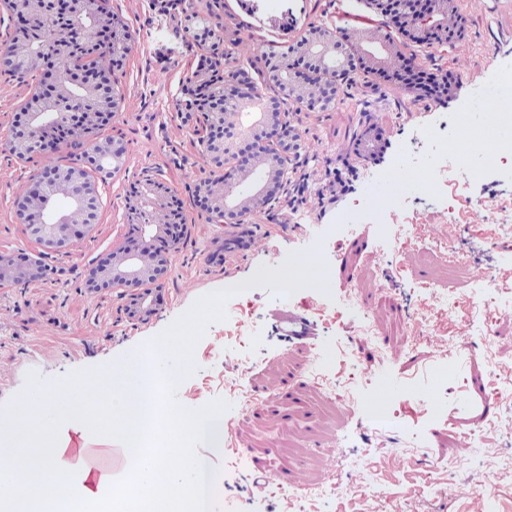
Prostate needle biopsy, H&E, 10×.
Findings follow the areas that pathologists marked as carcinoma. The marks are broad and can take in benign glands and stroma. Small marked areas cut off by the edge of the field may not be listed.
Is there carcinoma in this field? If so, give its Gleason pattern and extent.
Yes: prostatic adenocarcinoma, Gleason pattern 4.
Pattern 4 in about 55% of the tissue.
No cribriform glands.